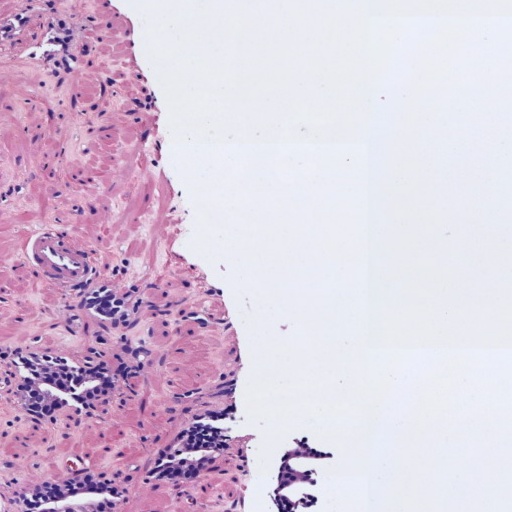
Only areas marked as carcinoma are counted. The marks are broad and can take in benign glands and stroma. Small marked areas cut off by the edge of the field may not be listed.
Prostate biopsy, hematoxylin and eosin, 10×.
No carcinoma. Benign prostate.